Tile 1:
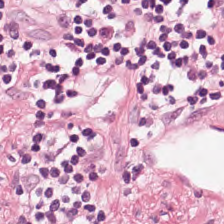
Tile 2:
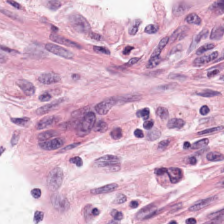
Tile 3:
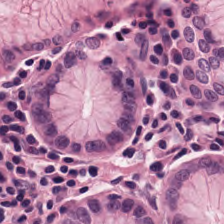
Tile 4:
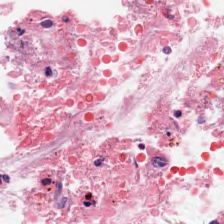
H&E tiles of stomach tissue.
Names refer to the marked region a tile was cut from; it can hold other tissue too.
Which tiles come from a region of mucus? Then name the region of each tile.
None of them.
Tile 1: lymphocyte aggregate.
Tile 2: stroma.
Tile 3: normal mucosa.
Tile 4: debris.